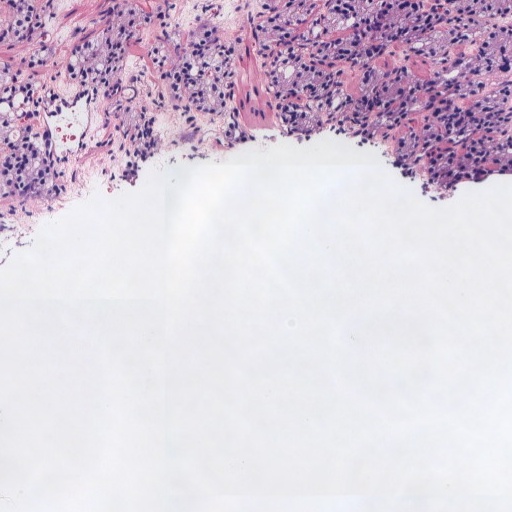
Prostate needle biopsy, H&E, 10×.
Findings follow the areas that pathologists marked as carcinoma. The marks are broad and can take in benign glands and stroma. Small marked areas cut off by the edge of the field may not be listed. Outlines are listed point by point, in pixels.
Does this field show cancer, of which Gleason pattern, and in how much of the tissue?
Yes: adenocarcinoma of the prostate, Gleason pattern 4.
Pattern 4 in nearly all of the tissue.
No cribriform glands.
Pattern 4:
0,0 1,203 239,137 345,138 436,188 511,172 511,0